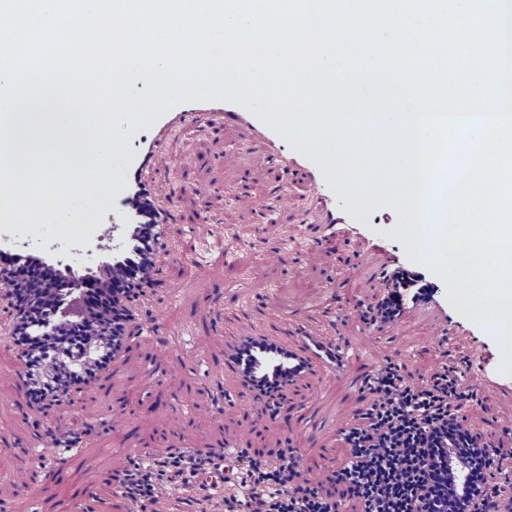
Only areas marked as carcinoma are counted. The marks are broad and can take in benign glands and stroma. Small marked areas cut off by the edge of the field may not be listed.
H&E section of a prostate core biopsy.
No carcinoma. Benign prostate.